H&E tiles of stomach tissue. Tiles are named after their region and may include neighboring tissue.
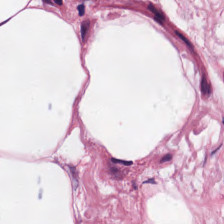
Tissue class: adipose tissue.
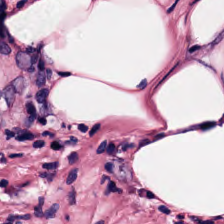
Tissue class: adipose tissue.
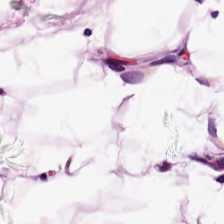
Tissue class: adipose tissue.
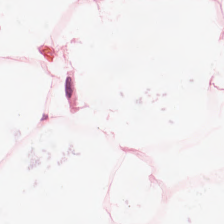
Tissue class: adipose tissue.
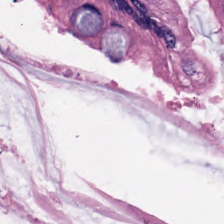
Tissue class: mucin.
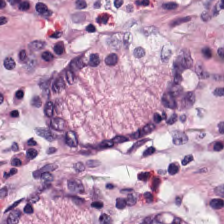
Tissue class: normal gastric mucosa.